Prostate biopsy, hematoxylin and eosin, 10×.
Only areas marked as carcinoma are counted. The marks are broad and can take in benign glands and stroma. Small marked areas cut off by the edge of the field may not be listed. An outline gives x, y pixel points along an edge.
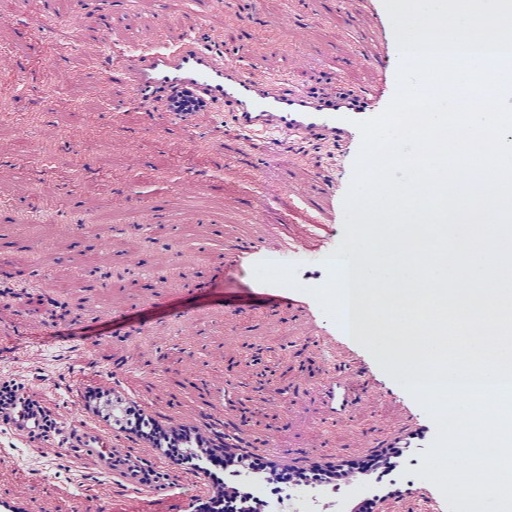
Benign prostatic tissue; no carcinoma.